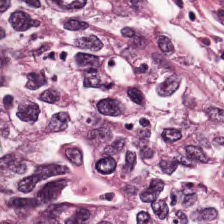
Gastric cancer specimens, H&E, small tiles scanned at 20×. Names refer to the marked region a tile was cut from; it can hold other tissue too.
Tissue class: tumor epithelium.
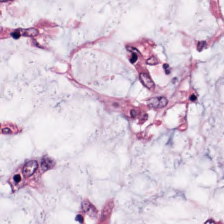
Tissue class: mucin.
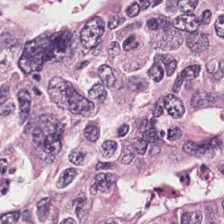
Tissue class: tumor epithelium.
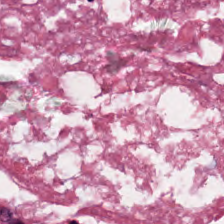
Tissue class: debris.